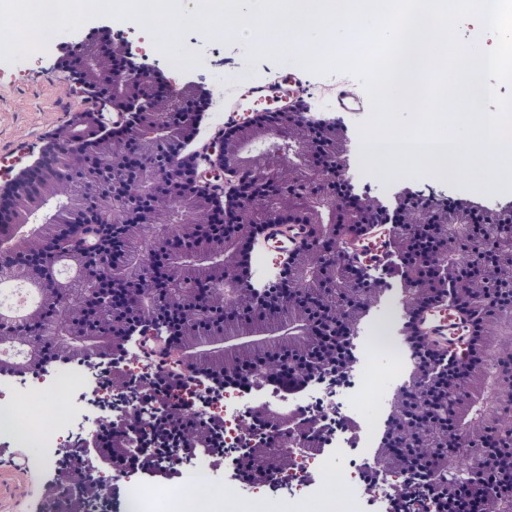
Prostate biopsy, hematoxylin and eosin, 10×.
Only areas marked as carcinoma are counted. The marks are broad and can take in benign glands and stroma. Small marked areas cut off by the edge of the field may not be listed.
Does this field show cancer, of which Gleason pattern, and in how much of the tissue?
Yes: adenocarcinoma of the prostate, Gleason pattern 4.
Pattern 4 in about 85% of the tissue.
Cribriform glands are present.